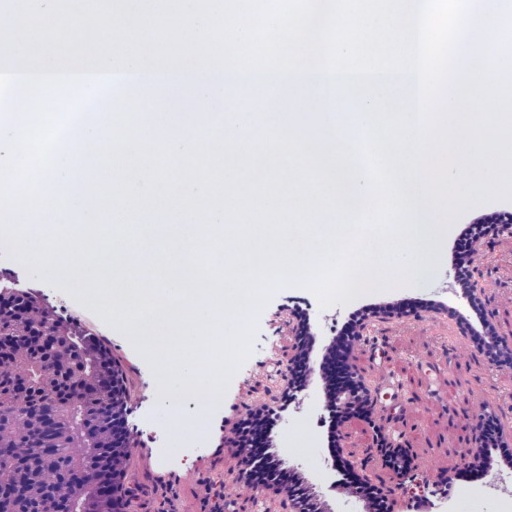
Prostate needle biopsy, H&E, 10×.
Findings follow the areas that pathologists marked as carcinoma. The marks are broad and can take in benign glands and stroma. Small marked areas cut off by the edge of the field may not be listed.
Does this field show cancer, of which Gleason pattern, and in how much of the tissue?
Yes: adenocarcinoma, Gleason pattern 4.
Pattern 4 in about 25% of the tissue.
Cribriform glands are present.